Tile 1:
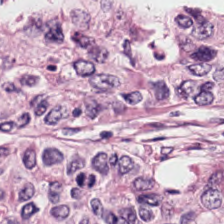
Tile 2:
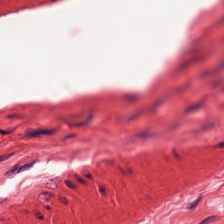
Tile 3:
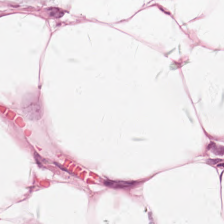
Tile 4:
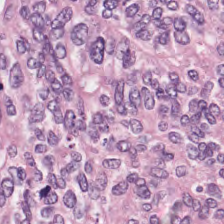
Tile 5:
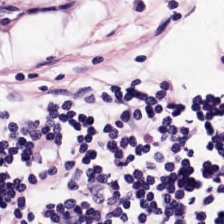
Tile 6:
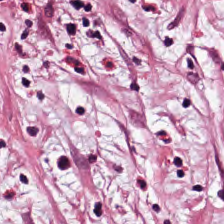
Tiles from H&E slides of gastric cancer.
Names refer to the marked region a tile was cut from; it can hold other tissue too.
Tile 1: tumor epithelium.
Tile 2: muscle.
Tile 3: adipose tissue.
Tile 4: tumor epithelium.
Tile 5: lymphocyte aggregate.
Tile 6: stroma.